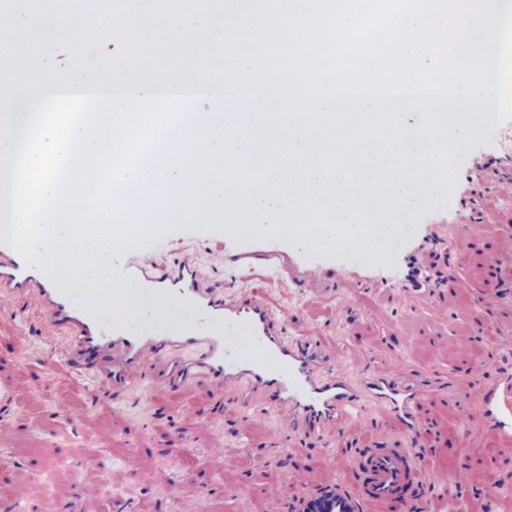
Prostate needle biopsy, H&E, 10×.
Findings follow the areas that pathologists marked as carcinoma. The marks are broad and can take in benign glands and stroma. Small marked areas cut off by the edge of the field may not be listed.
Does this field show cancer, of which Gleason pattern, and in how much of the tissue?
Benign prostatic tissue; no carcinoma.